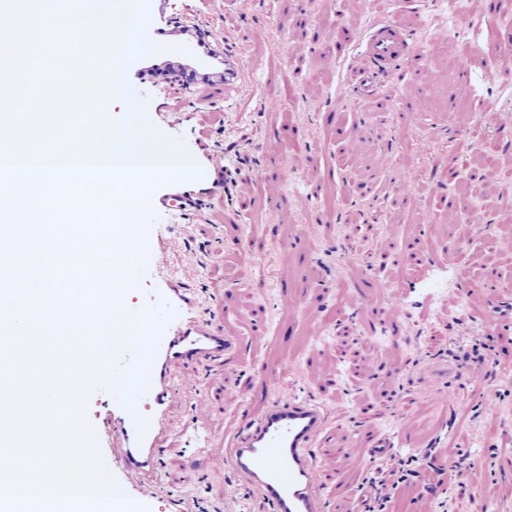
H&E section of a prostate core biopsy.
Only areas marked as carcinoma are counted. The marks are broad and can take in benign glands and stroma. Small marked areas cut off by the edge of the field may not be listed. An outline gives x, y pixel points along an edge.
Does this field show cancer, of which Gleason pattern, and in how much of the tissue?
Benign prostatic tissue; no carcinoma.